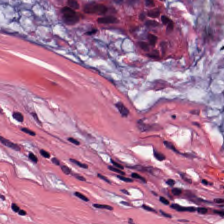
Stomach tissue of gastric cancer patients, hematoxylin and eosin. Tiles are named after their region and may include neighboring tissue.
Stroma.
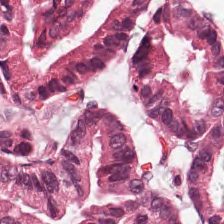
Tumor epithelium.